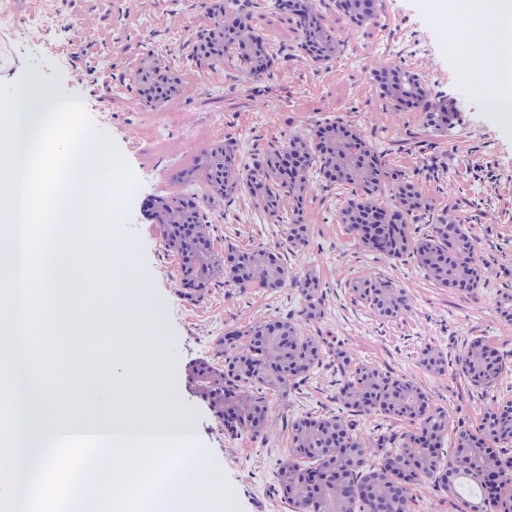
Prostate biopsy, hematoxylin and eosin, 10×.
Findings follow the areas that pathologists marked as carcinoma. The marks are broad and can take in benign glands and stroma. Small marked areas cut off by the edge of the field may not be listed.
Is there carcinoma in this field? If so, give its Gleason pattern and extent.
Yes: adenocarcinoma, Gleason pattern 4.
Pattern 4 in about 90% of the tissue.